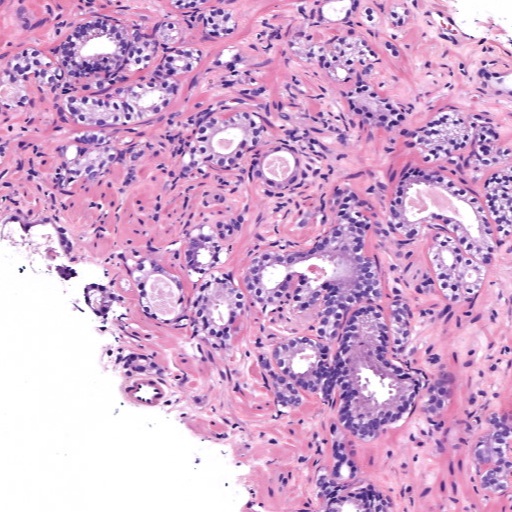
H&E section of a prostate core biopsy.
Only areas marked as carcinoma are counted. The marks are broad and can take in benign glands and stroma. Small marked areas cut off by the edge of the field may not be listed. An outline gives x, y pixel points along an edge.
Diagnosis: adenocarcinoma of the prostate
Gleason pattern 3: about 25% of the tissue
Pattern 3:
136,260 131,277 149,318 188,328 215,347 263,331 291,383 311,390 358,437 399,428 428,383 426,371 392,356 382,278 365,252 373,221 349,194 327,229 292,250 261,250 244,269 229,268 227,246 202,224 184,239 178,273 144,256
200,123 197,136 199,152 210,167 227,168 248,155 253,159 257,179 266,185 287,190 293,187 287,187 298,175 300,178 293,185 302,181 305,168 300,155 287,143 272,143 264,147 261,145 267,129 263,117 255,110 242,107 225,115 212,113
333,438 331,472 327,472 324,464 318,465 314,472 324,495 325,511 393,511 388,497 375,481 356,479 357,466 349,457 346,443 341,438
410,165 394,183 389,223 397,236 419,247 441,293 450,301 464,301 487,280 496,251 493,224 478,195 438,169